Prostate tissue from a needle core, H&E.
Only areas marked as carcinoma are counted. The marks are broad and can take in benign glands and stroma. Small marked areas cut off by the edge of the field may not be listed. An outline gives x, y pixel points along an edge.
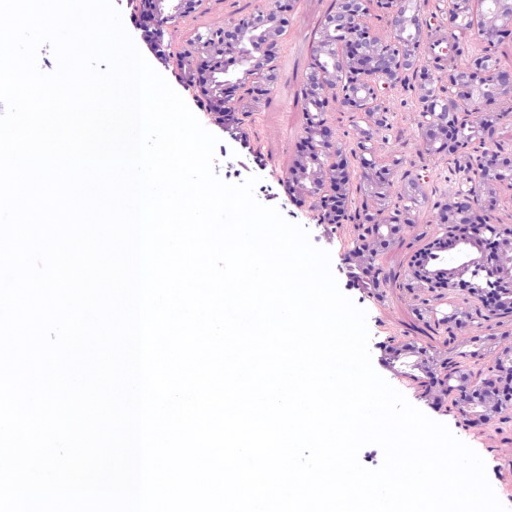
Diagnosis: prostatic adenocarcinoma
Gleason pattern 4: about 85% of the tissue
No cribriform glands.
Pattern 4:
116,0 304,206 358,303 449,223 511,230 511,0
435,291 422,321 398,328 385,349 405,384 464,423 511,497 511,317 483,321